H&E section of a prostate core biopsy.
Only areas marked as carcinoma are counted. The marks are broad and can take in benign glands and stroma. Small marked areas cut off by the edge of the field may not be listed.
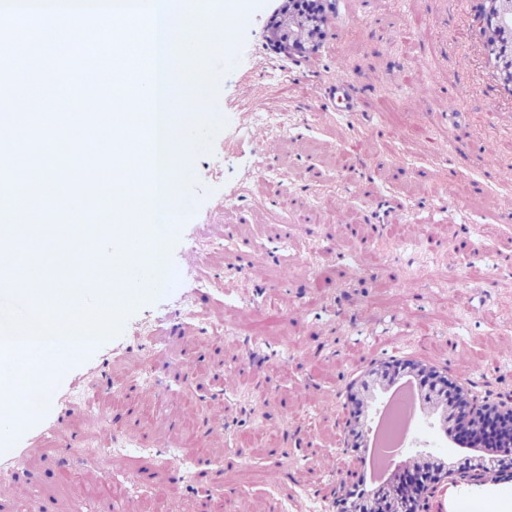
Benign prostatic tissue; no carcinoma.